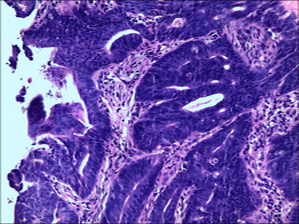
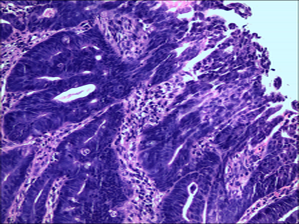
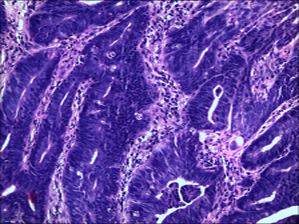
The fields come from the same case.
Endoscopic biopsy of the large bowel, hematoxylin and eosin.
Impression: colorectal adenocarcinoma.